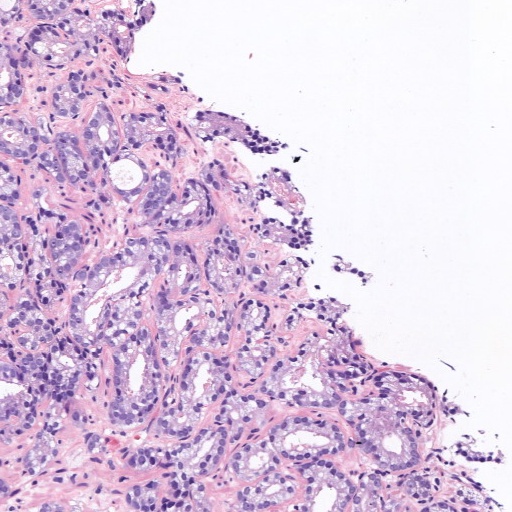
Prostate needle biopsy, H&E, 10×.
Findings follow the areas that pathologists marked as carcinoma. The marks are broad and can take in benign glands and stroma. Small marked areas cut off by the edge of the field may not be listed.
Adenocarcinoma, Gleason pattern 3 in nearly all of the tissue.